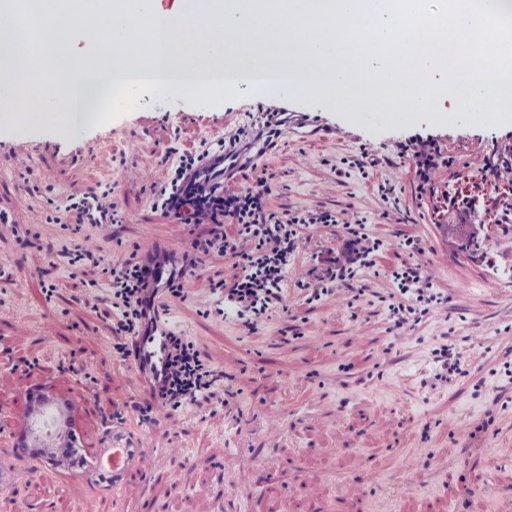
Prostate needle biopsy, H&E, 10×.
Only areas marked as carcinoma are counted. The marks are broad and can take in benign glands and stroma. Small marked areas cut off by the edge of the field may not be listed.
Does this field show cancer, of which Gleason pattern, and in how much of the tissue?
Yes: prostatic adenocarcinoma, Gleason pattern 4.
Pattern 4 in under 5% of the tissue.